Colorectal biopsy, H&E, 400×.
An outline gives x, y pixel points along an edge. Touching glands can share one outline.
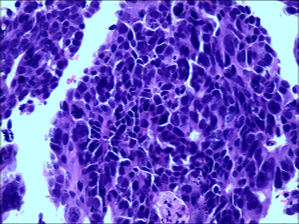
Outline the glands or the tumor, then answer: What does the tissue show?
Tumor epithelium:
100,0 19,0 14,12 0,10 0,124 13,107 28,114 34,97 45,102 80,45 83,17 96,12
15,144 0,150 0,223 10,210 20,208 24,194 23,181 15,168
121,0 54,122 55,206 67,223 258,223 298,168 298,86 279,79 259,19 234,0
298,190 292,190 283,193 284,197 291,204 291,206 286,209 287,214 292,214 298,211
Adenocarcinoma.